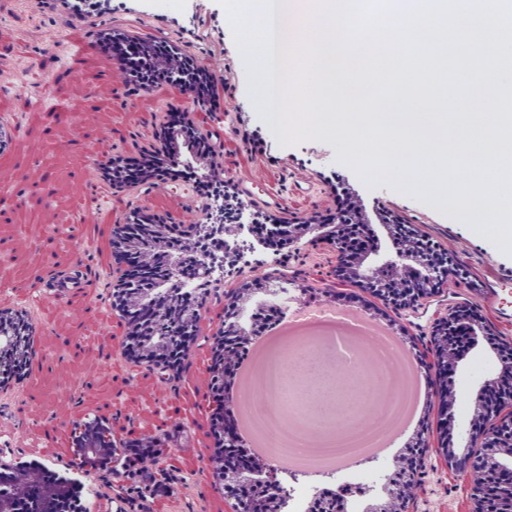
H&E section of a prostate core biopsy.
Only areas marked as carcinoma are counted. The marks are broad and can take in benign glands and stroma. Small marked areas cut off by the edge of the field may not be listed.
Diagnosis: adenocarcinoma of the prostate
Gleason pattern 3: under 5% of the tissue